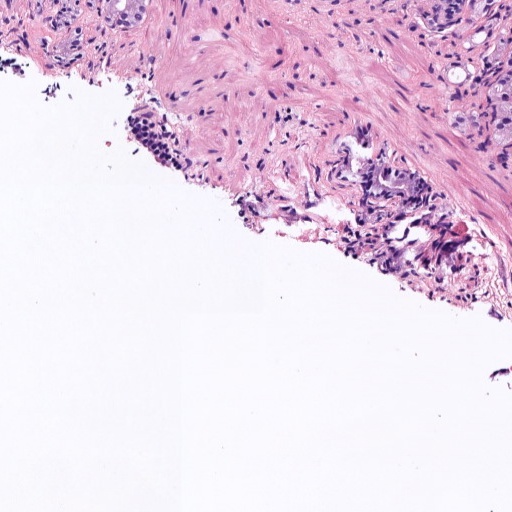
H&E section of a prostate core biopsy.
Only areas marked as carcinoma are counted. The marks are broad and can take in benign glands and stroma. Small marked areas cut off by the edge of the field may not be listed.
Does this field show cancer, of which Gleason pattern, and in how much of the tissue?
Yes: adenocarcinoma, Gleason pattern 4.
Pattern 4 in about 10% of the tissue.
No cribriform glands.